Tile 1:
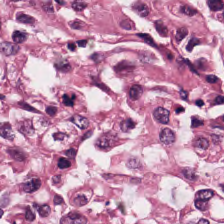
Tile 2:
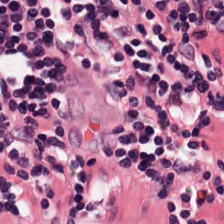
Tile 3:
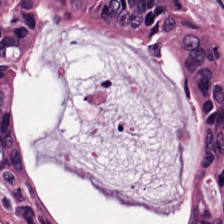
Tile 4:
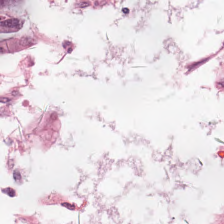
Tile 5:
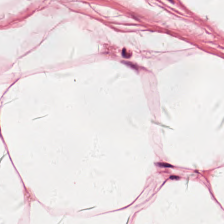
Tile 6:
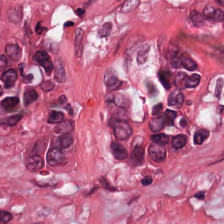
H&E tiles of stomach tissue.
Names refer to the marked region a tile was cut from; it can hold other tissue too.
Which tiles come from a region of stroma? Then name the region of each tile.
None of them.
Tile 1: tumor epithelium.
Tile 2: lymphocyte aggregate.
Tile 3: mucin.
Tile 4: mucin.
Tile 5: adipose tissue.
Tile 6: tumor epithelium.